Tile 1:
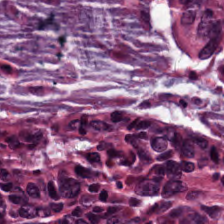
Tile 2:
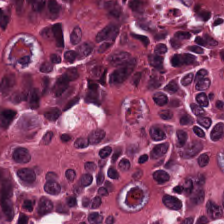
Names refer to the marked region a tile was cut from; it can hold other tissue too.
H&E tiles of stomach tissue.
Tile 1: tumor epithelium.
Tile 2: tumor epithelium.